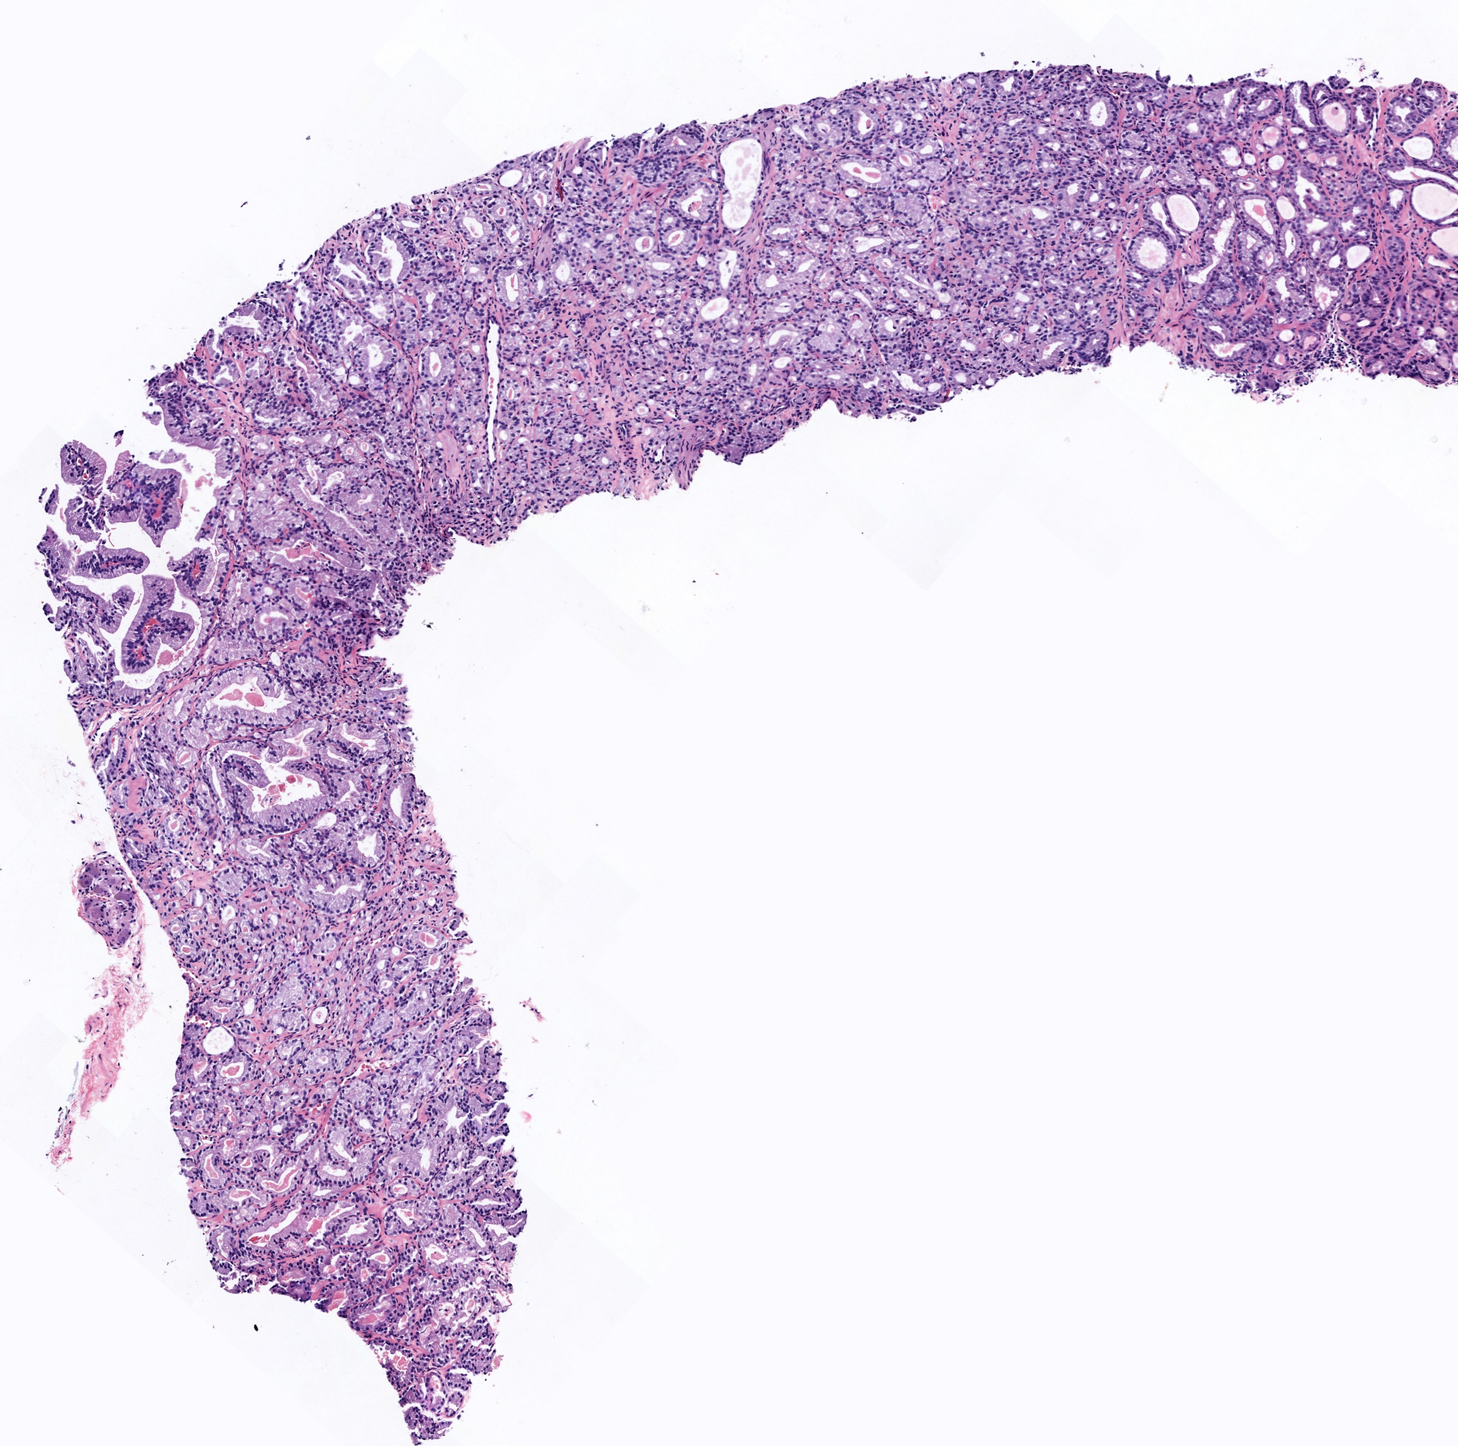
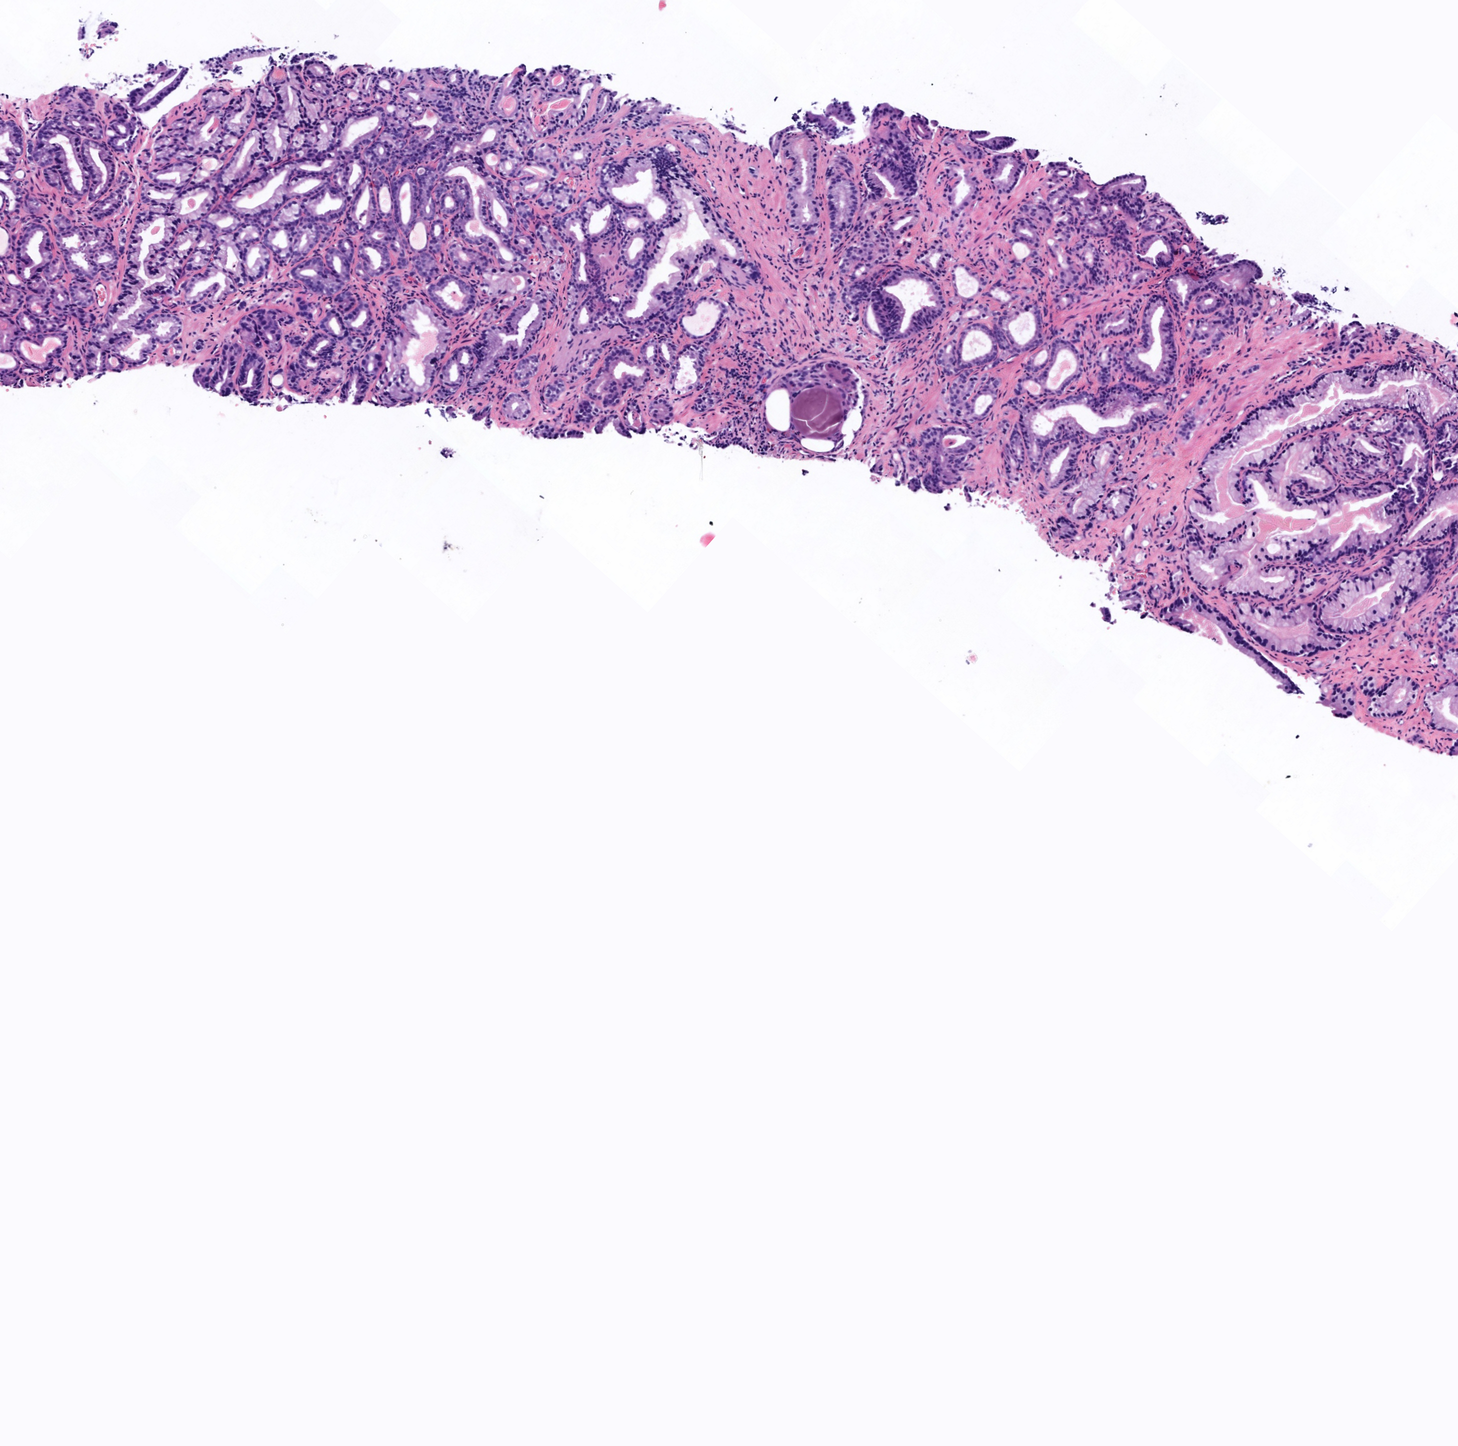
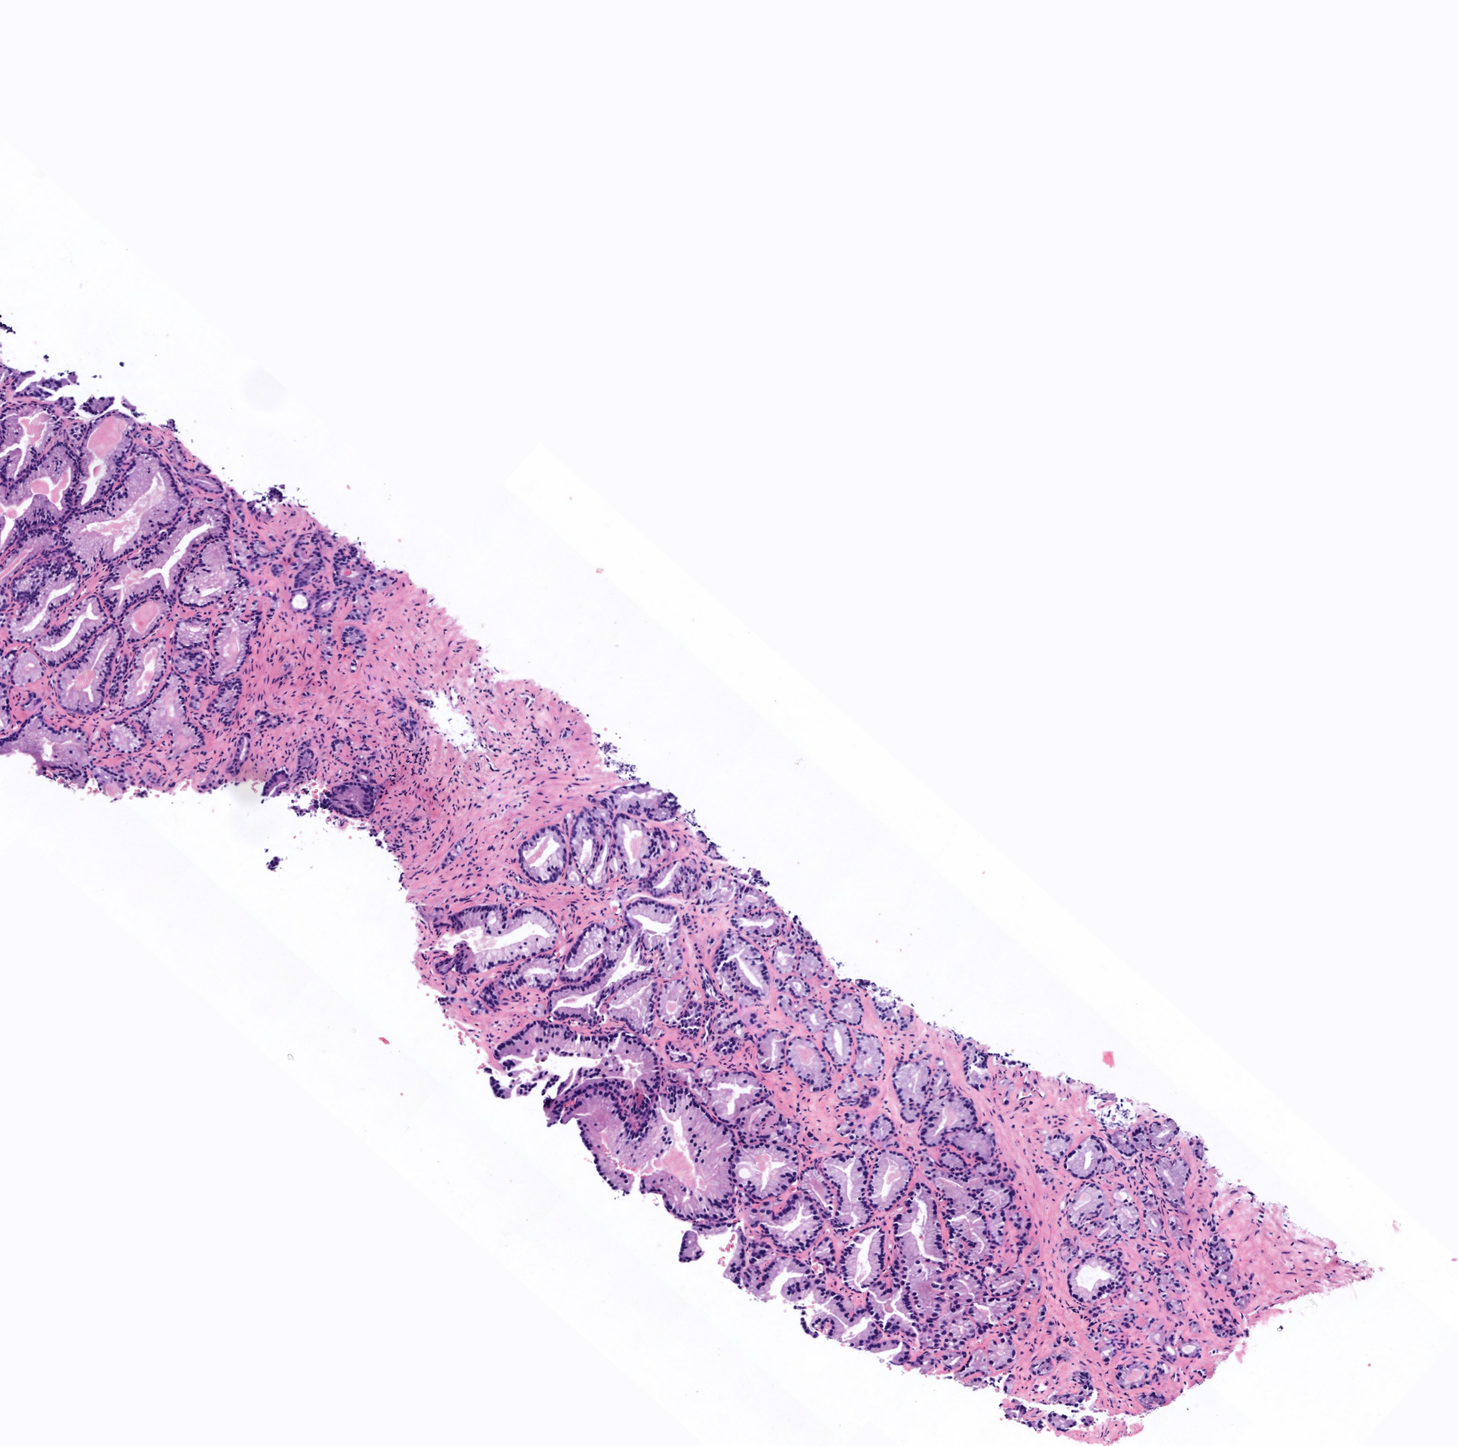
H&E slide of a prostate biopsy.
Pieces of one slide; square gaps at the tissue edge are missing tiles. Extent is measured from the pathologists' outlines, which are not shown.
Adenocarcinoma of the prostate. The tumor in these pieces is Gleason pattern 4 and involves about 30% of the tissue.
The biopsy was reported as Gleason score 4+3=7, grade group 3.